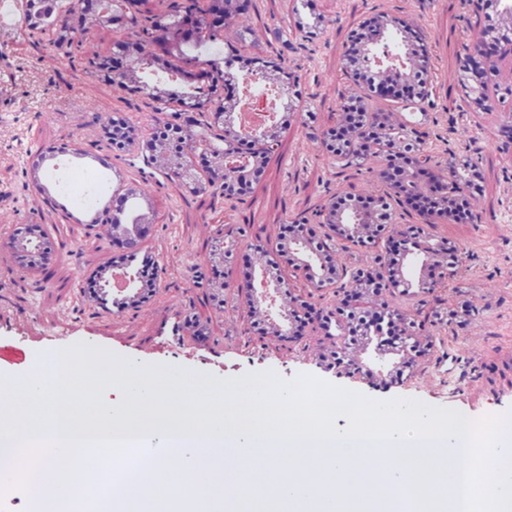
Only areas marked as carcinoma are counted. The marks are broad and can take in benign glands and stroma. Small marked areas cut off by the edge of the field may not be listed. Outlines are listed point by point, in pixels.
H&E section of a prostate core biopsy.
Diagnosis: adenocarcinoma of the prostate
Gleason pattern 4: nearly all of the tissue
Cribriform pattern: absent.
Pattern 4:
(0, 0) (0, 317) (284, 340) (382, 386) (511, 358) (511, 0)